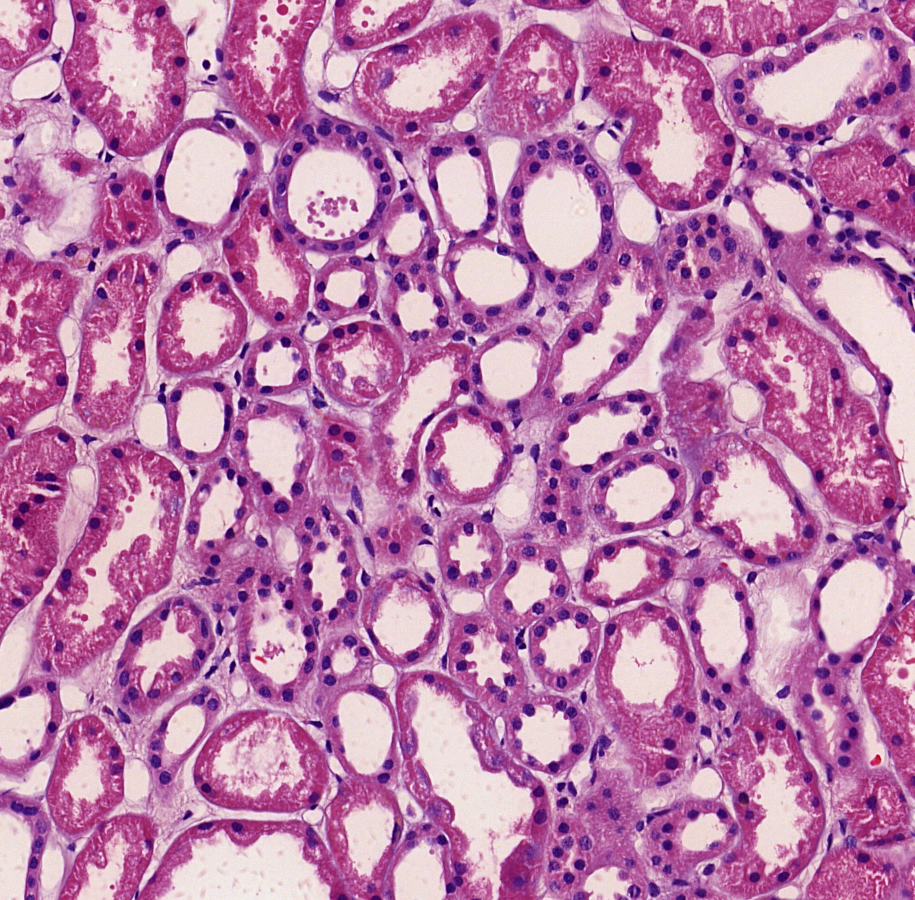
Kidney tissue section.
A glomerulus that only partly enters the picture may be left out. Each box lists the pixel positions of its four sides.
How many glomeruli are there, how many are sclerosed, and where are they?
This field holds no glomerulus.